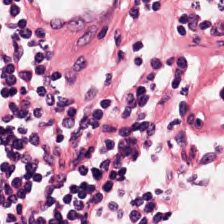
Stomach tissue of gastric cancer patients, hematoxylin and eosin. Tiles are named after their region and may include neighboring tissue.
Tissue type: lymphocyte aggregate.
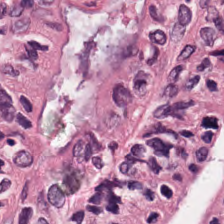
Tissue type: tumor epithelium.